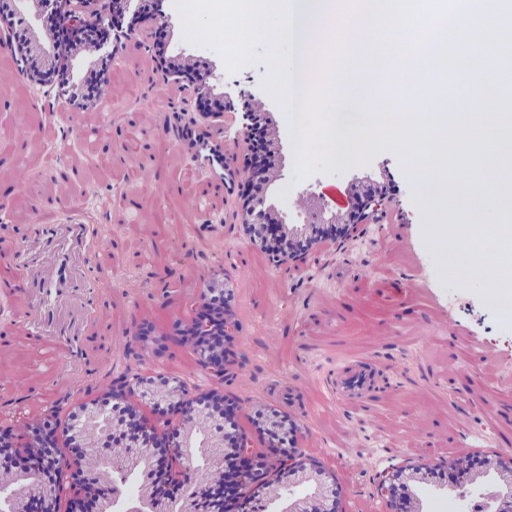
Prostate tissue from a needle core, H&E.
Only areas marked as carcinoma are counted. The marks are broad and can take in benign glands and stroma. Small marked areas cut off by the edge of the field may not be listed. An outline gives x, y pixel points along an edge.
No carcinoma. Benign prostate.